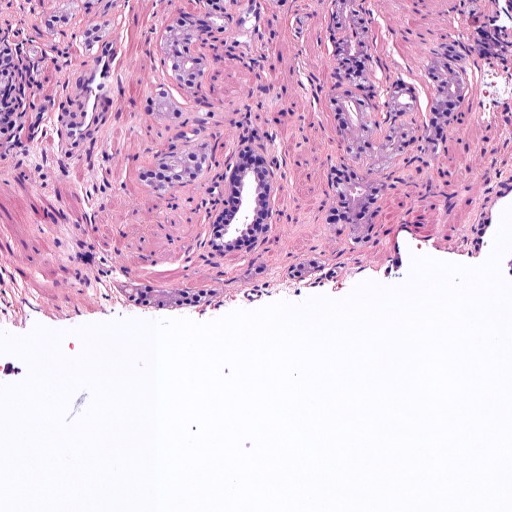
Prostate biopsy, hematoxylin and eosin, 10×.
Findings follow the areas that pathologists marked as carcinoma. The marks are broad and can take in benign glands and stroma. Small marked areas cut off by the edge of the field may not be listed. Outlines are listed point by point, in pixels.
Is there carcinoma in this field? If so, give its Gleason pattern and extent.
Yes: adenocarcinoma, Gleason pattern 4.
Pattern 4 in about 20% of the tissue.
Pattern 4:
290,0 196,0 197,10 175,12 172,20 160,26 155,35 154,55 164,79 145,91 142,109 148,121 173,129 155,154 151,167 135,168 130,172 131,181 152,196 165,197 170,190 184,190 197,184 212,166 216,135 199,102 199,89 207,66 204,60 191,55 189,49 202,37 219,37 227,31 249,35 258,26 261,7 277,12 287,7
329,0 323,27 327,52 334,67 328,73 328,79 337,90 328,97 326,113 347,156 329,166 318,179 318,191 328,209 322,236 324,240 338,240 346,231 345,249 351,253 375,253 378,246 374,232 380,222 380,212 374,208 383,196 381,179 398,159 414,151 425,159 436,159 442,127 453,118 468,93 463,67 469,57 464,48 446,37 428,41 422,51 427,61 425,77 436,95 421,140 405,121 415,112 414,94 405,82 396,81 387,86 385,119 380,129 377,127 378,72 370,59 370,51 362,42 367,34 366,20 354,8 354,0